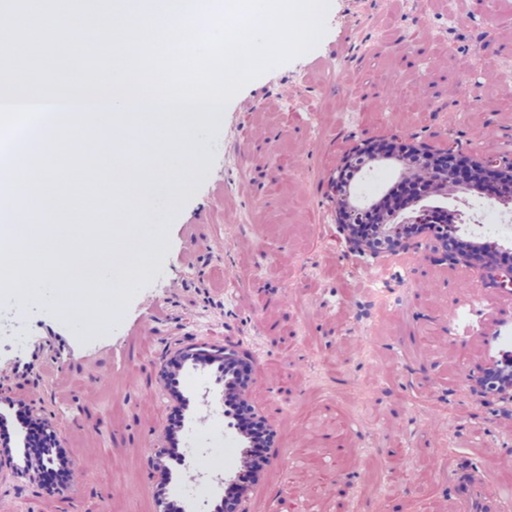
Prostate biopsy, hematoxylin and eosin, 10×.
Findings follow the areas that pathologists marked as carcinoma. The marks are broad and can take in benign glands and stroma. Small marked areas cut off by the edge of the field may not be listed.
No carcinoma. Benign prostate.